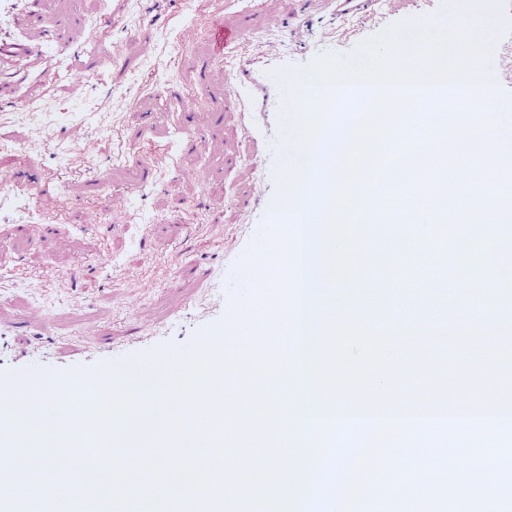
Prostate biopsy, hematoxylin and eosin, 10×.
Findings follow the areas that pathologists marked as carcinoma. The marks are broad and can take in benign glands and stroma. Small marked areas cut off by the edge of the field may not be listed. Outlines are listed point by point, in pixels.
Benign prostatic tissue; no carcinoma.